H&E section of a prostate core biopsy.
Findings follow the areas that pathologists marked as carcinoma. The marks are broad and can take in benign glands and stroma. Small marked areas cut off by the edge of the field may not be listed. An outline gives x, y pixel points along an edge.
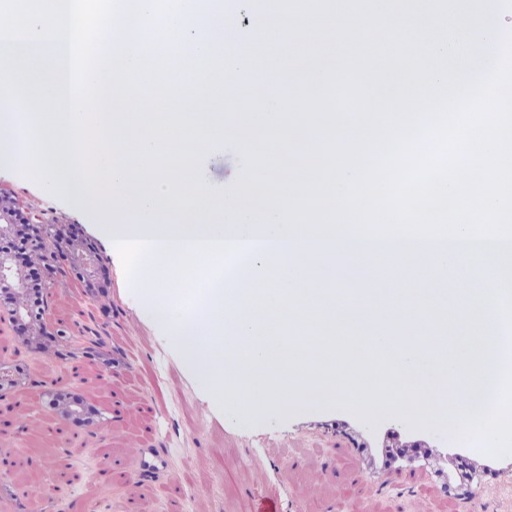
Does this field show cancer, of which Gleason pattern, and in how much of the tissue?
Yes: prostatic adenocarcinoma, Gleason pattern 4.
Pattern 4 in about 30% of the tissue.
Pattern 4:
(0, 181) (0, 402) (19, 397) (70, 431) (118, 423) (88, 394) (60, 389) (78, 367) (131, 374) (131, 352) (113, 335) (122, 318) (116, 278) (70, 219)